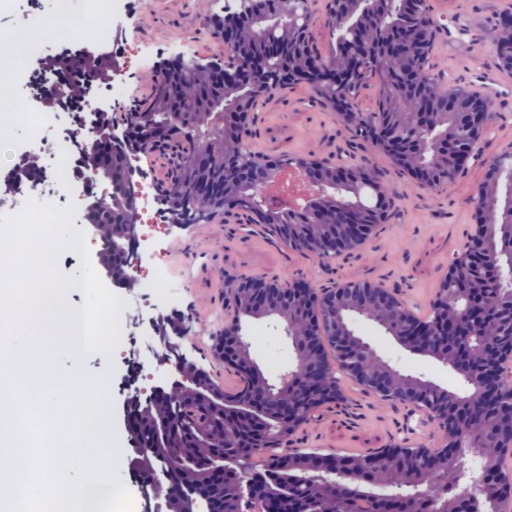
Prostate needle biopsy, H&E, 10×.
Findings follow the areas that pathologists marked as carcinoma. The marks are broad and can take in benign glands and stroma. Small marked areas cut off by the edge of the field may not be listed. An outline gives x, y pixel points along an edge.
Prostatic adenocarcinoma, Gleason pattern 4 in about 65% of the tissue.
Pattern 4:
209,15 214,38 205,63 167,56 148,74 126,157 169,220 227,222 313,268 300,280 238,271 215,278 217,330 178,350 178,379 129,397 138,447 172,508 509,511 511,390 501,374 511,363 511,136 482,183 474,228 444,273 430,321 408,299 321,275 323,257 367,242 392,220 379,174 249,145 258,103 297,88 419,187 448,192 459,184 490,104 477,89 432,74 429,60 443,38 435,7 326,0 325,59 299,0